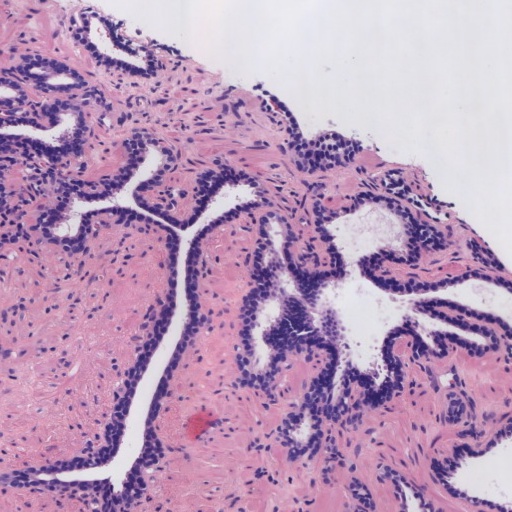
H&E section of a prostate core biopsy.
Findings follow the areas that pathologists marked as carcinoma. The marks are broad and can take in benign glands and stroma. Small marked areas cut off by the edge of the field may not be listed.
Benign prostatic tissue; no carcinoma.